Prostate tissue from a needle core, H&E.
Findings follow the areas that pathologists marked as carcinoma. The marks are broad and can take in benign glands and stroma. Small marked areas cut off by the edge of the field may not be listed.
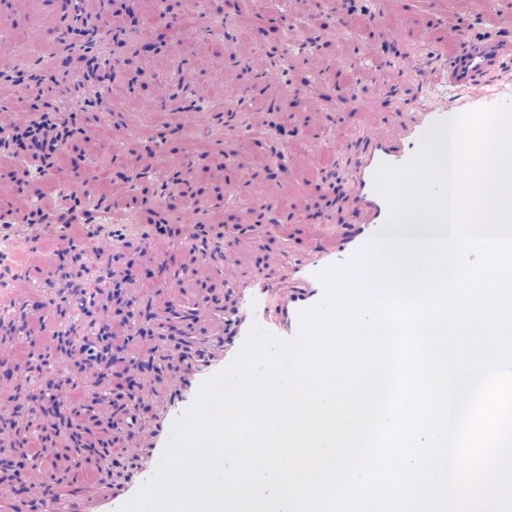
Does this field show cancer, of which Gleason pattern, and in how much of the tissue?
No carcinoma. Benign prostate.